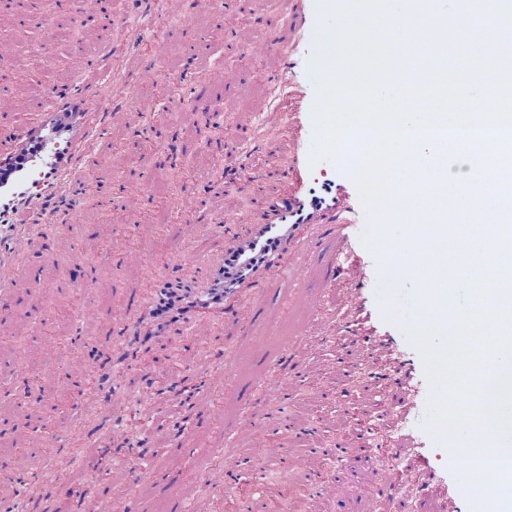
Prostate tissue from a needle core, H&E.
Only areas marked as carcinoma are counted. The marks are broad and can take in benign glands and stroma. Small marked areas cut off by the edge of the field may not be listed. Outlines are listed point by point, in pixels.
Benign prostatic tissue; no carcinoma.